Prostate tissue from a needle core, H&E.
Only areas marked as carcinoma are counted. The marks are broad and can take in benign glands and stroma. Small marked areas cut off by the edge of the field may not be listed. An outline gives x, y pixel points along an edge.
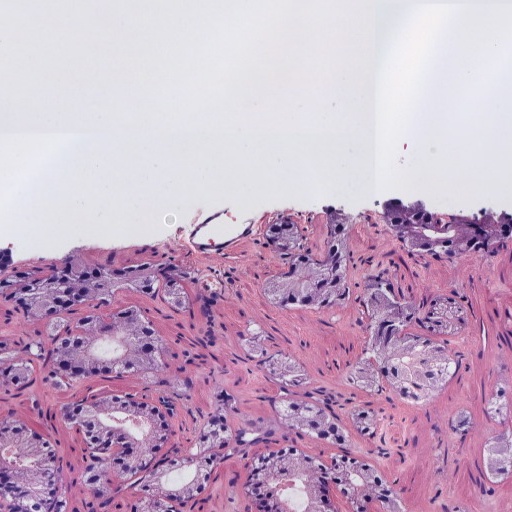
Prostatic adenocarcinoma, Gleason pattern 4 in about 70% of the tissue.
Pattern 4:
494,307 476,291 374,277 334,210 319,217 318,261 311,231 265,207 246,217 241,236 275,274 245,301 266,316 366,332 364,346 340,369 307,375 241,327 235,351 260,389 218,382 202,422 174,439 186,363 160,330 186,325 201,292 184,263 15,265 0,273 0,303 29,333 0,346 0,511 406,511 395,491 414,479 419,454 393,435 392,420 448,403 463,373 456,336
511,377 501,377 492,384 476,409 467,401 450,409 454,447 479,462 463,492 442,505 441,511 501,511 510,506